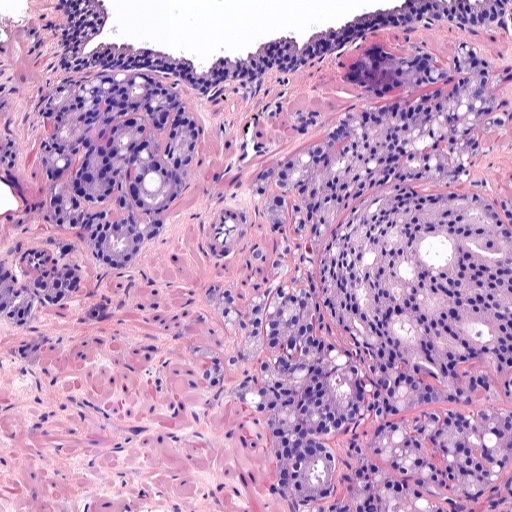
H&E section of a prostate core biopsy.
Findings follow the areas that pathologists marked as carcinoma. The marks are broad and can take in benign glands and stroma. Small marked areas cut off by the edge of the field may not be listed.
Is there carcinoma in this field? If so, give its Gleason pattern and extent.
Yes: prostatic adenocarcinoma, Gleason patterns 4 and 3.
Pattern 4 in about 40% and pattern 3 in under 5% of the tissue.
There is a cribriform component.